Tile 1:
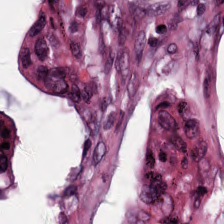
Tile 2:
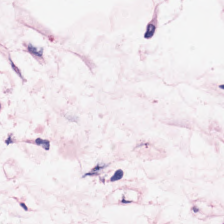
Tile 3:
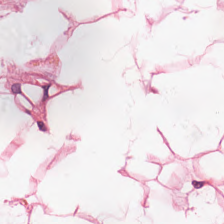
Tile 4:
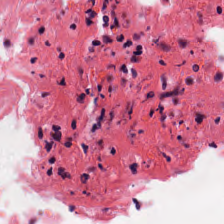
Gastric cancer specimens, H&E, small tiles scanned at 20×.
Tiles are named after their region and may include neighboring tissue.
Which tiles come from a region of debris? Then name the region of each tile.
Tile 4.
Tile 1: tumor epithelium.
Tile 2: mucus.
Tile 3: adipose tissue.
Tile 4: debris.